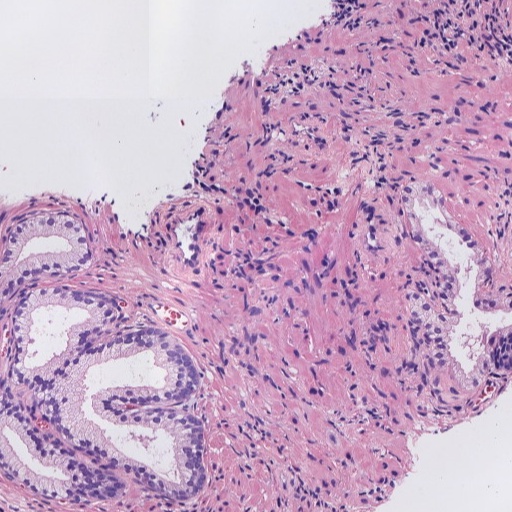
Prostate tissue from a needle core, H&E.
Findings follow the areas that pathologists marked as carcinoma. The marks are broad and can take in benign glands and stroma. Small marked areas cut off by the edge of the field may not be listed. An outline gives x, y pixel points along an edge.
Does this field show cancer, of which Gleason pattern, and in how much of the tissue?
Benign prostatic tissue; no carcinoma.